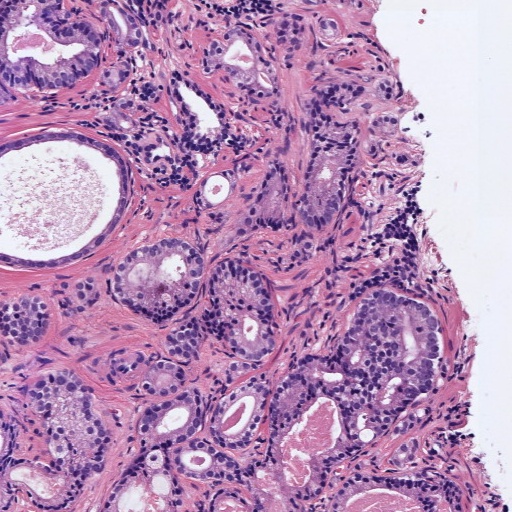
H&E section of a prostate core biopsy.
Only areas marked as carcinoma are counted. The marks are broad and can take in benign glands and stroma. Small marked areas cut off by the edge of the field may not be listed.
Adenocarcinoma of the prostate, Gleason pattern 4 in about 15% and pattern 3 in about 5% of the tissue.
Cribriform pattern: absent.